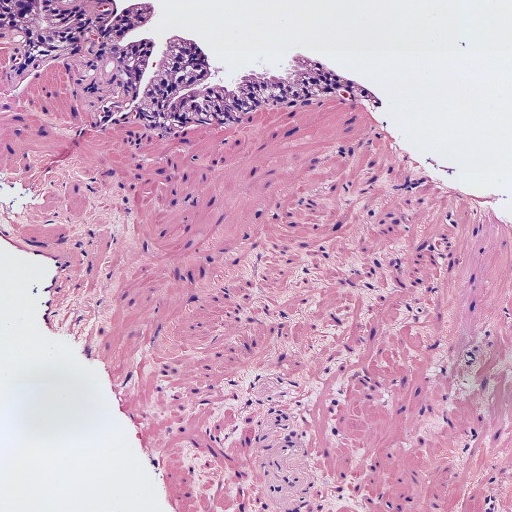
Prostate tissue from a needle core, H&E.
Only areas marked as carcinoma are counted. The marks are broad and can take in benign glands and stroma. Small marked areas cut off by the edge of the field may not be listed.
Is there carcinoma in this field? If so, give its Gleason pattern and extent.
No carcinoma. Benign prostate.